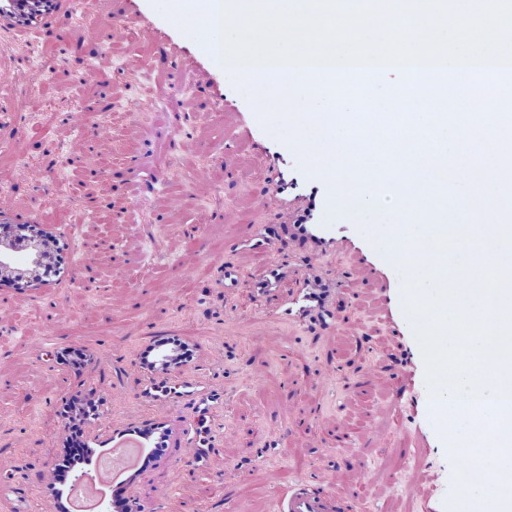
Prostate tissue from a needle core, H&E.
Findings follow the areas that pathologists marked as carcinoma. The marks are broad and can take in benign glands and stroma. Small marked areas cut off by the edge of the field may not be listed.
No carcinoma. Benign prostate.